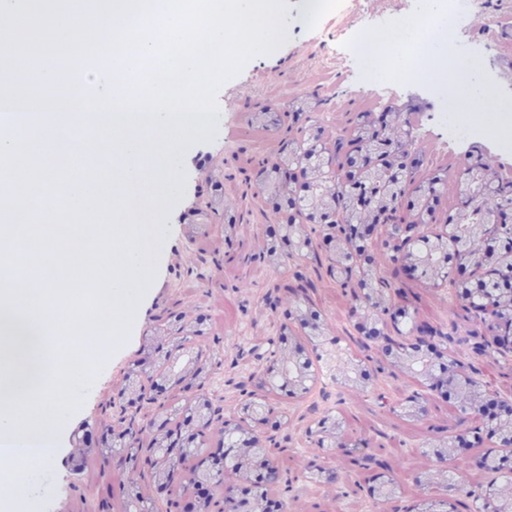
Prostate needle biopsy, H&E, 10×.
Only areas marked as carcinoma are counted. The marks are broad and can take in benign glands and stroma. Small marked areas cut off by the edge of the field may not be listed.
Adenocarcinoma, Gleason pattern 4 in nearly all of the tissue.
Cribriform pattern: absent.